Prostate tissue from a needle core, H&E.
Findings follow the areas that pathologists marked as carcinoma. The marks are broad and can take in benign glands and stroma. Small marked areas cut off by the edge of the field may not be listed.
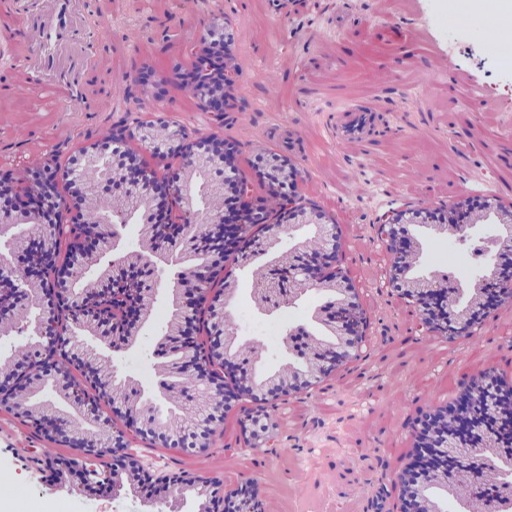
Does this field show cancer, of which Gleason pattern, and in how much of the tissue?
No carcinoma. Benign prostate.